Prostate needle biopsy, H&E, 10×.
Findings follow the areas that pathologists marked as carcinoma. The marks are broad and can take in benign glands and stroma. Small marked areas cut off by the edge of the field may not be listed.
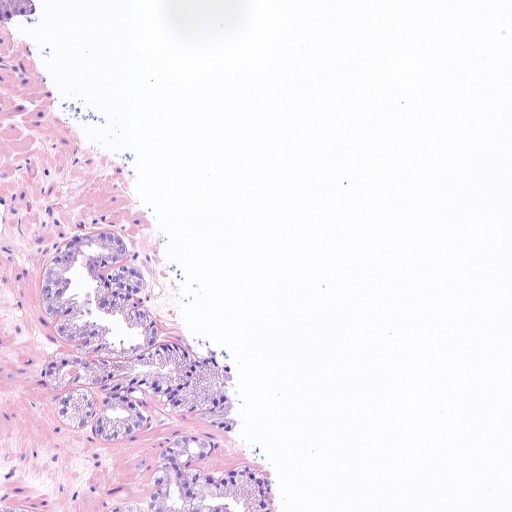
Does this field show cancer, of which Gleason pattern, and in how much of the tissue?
Yes: adenocarcinoma, Gleason pattern 3.
Pattern 3 in about 70% of the tissue.